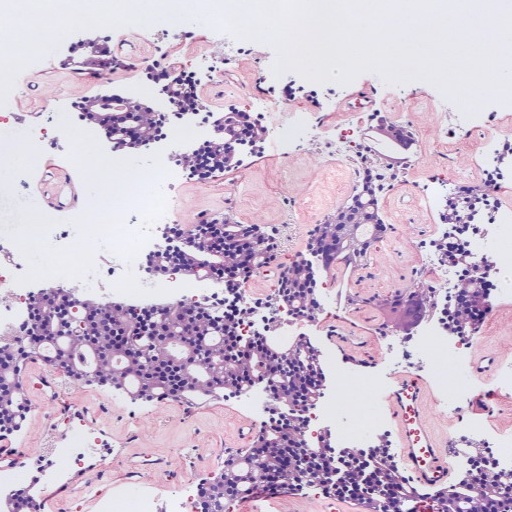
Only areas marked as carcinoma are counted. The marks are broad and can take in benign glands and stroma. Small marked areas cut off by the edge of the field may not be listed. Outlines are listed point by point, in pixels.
Prostate biopsy, hematoxylin and eosin, 10×.
Diagnosis: prostatic adenocarcinoma
Gleason pattern 4: about 60% of the tissue
There is a cribriform component.
Pattern 4:
64,95 81,123 100,129 113,154 165,145 170,121 193,119 198,129 209,130 184,149 179,179 165,186 176,193 176,208 156,229 162,248 141,265 141,273 171,284 191,277 199,291 166,305 82,309 38,291 0,299 0,474 27,471 25,484 0,491 0,511 49,511 42,510 42,455 69,416 154,404 200,416 205,429 175,485 178,511 511,511 510,473 484,450 441,450 433,475 423,485 407,485 360,441 304,437 304,395 322,360 381,366 421,343 458,343 467,352 491,346 501,326 493,265 485,258 491,257 447,257 437,232 450,231 475,249 489,236 498,214 510,213 506,159 489,150 446,150 411,210 407,246 416,258 416,278 394,288 347,288 323,297 386,231 386,193 407,167 403,141 377,123 394,121 386,107 355,112 355,132 330,189 304,227 287,231 283,247 266,253 261,245 192,235 192,177 231,167 261,133 248,115 205,97 205,72 192,55 150,52 128,60 148,103 102,98 94,89